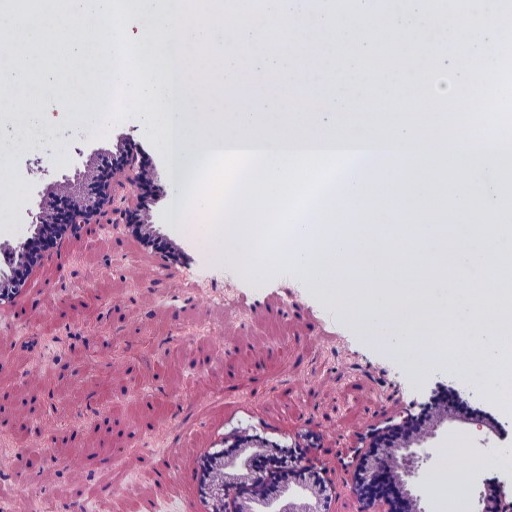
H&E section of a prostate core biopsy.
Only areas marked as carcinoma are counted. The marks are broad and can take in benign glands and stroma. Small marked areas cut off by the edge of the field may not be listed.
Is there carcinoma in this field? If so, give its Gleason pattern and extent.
No carcinoma. Benign prostate.